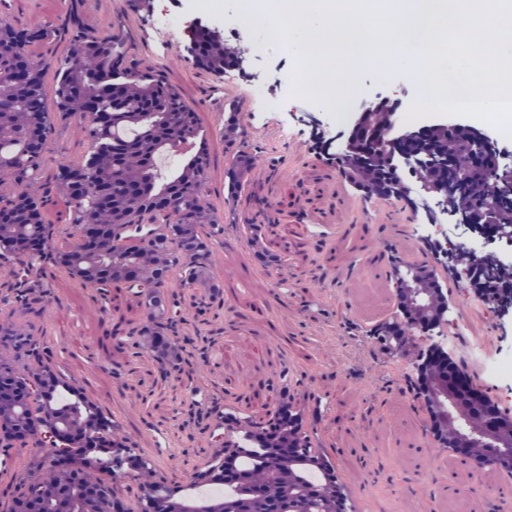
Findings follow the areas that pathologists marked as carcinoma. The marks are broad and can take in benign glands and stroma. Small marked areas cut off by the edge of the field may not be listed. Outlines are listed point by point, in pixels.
Prostate needle biopsy, H&E, 10×.
Adenocarcinoma of the prostate, Gleason pattern 4 in about 40% of the tissue.
There is a cribriform component.
Pattern 4:
(0, 336) (0, 511) (366, 511) (330, 458) (253, 440) (204, 453) (178, 488) (51, 331)
(3, 11) (16, 24) (0, 18) (0, 252) (127, 307) (158, 378) (177, 387) (165, 288) (216, 277) (181, 202) (216, 155) (216, 126) (144, 69) (106, 17) (61, 45) (60, 18) (92, 11) (83, 0) (35, 25); excluding (59, 46) (60, 54) (58, 61) (58, 81) (60, 84) (60, 95) (63, 100) (64, 109) (69, 115) (68, 123) (77, 140) (81, 153) (75, 159) (63, 161) (53, 173) (51, 173) (43, 181) (37, 182) (34, 186) (30, 186) (29, 190) (28, 178) (30, 177) (30, 171) (33, 170) (37, 157) (44, 150) (46, 143) (51, 138) (54, 131) (54, 108) (51, 107) (49, 89) (47, 88) (47, 84) (44, 82) (44, 79) (40, 73) (40, 64)
(383, 254) (392, 303) (402, 319) (404, 380) (411, 405) (432, 431) (470, 452) (511, 487) (511, 399) (496, 402) (481, 396) (450, 353) (455, 305) (437, 250) (432, 245) (423, 266)